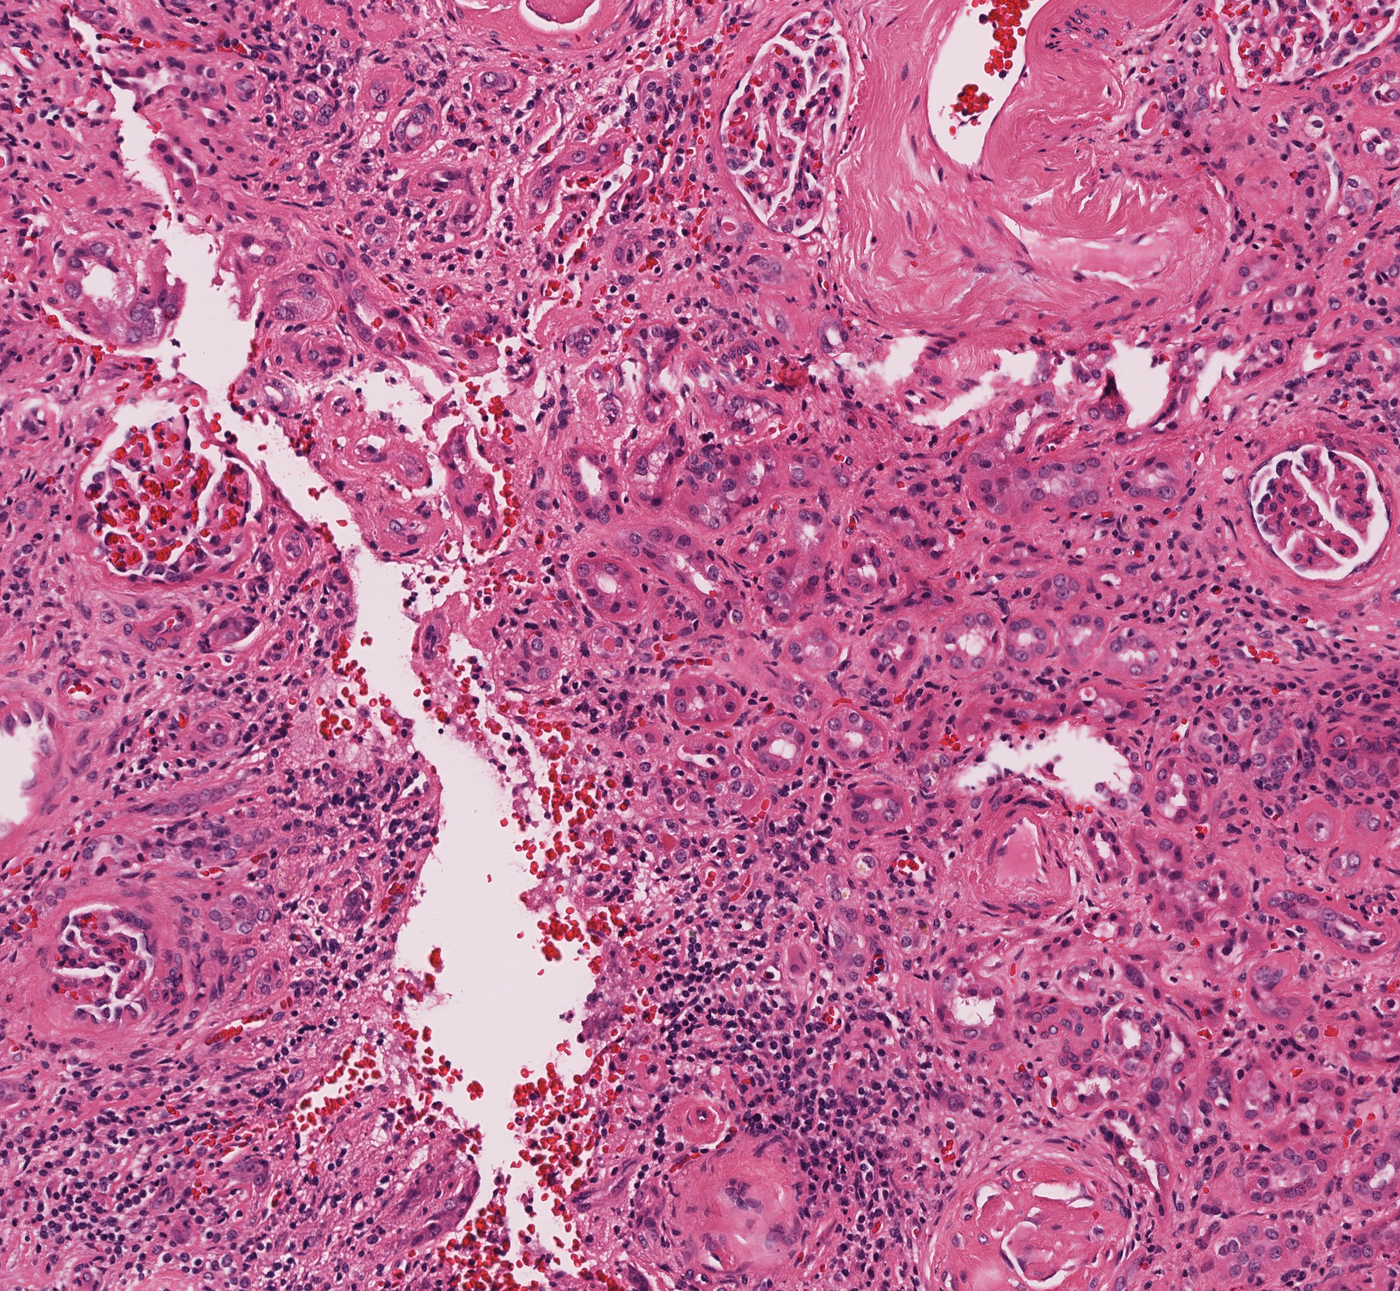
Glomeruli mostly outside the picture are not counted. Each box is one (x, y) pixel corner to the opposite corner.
Renal histology, hematoxylin and eosin.
8 glomeruli: 5 normal and 3 sclerosed, so 38% are sclerosed.
Sclerosed:
- (442, 0) to (622, 56) (cut by the edge)
- (663, 1146) to (807, 1275)
- (915, 1154) to (1133, 1290) (cut by the edge)
Normal:
- (37, 896) to (174, 1035)
- (48, 383) to (274, 610)
- (697, 0) to (870, 257)
- (1208, 0) to (1399, 98) (cut by the edge)
- (1224, 430) to (1399, 596) (cut by the edge)